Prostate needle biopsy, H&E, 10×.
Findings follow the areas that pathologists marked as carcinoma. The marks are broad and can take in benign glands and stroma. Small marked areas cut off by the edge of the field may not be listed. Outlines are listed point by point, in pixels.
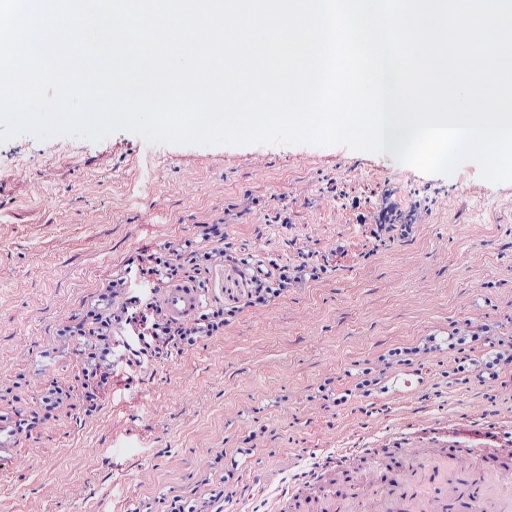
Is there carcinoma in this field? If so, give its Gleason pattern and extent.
Yes: adenocarcinoma, Gleason pattern 5.
Pattern 5 in about 40% of the tissue.
Pattern 5:
433,217 406,205 395,177 373,185 332,166 322,187 245,189 123,252 0,376 0,465 67,419 174,370 298,288 431,234
511,219 492,236 488,269 469,284 453,316 410,330 365,358 323,370 290,392 254,402 206,448 192,476 160,493 142,495 120,511 216,511 250,482 252,470 276,444 355,408 414,398 434,386 445,387 454,400 511,392